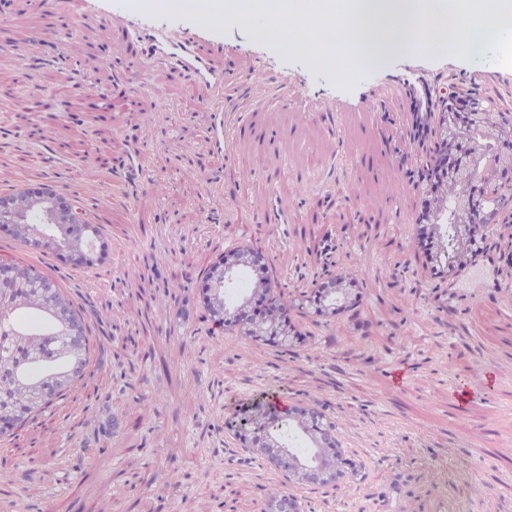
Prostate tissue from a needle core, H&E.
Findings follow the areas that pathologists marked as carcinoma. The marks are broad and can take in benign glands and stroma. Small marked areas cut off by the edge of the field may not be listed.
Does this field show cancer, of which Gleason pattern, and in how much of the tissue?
Yes: prostatic adenocarcinoma, Gleason patterns 3 and 4.
Pattern 3 in about 20% and pattern 4 in about 5% of the tissue.